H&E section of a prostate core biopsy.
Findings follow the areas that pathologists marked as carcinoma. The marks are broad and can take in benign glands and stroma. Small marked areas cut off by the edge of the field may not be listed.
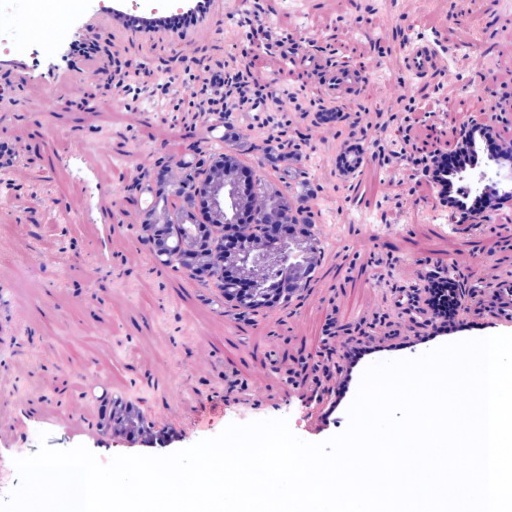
Diagnosis: prostatic adenocarcinoma
Gleason pattern 4: about 15% of the tissue
Cribriform pattern: absent.